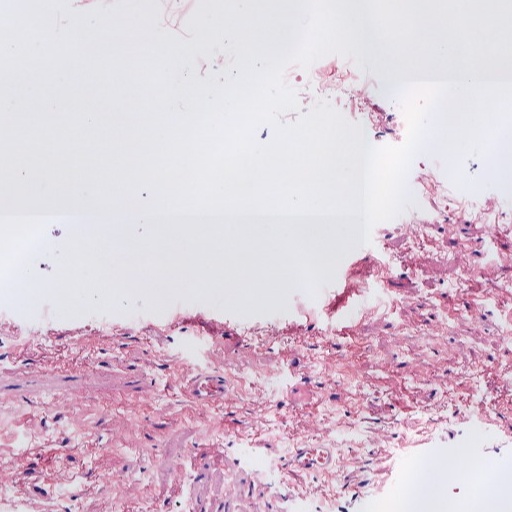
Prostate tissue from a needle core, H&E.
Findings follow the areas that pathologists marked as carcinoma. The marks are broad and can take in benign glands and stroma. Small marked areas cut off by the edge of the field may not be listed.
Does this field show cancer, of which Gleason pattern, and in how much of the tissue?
No carcinoma. Benign prostate.